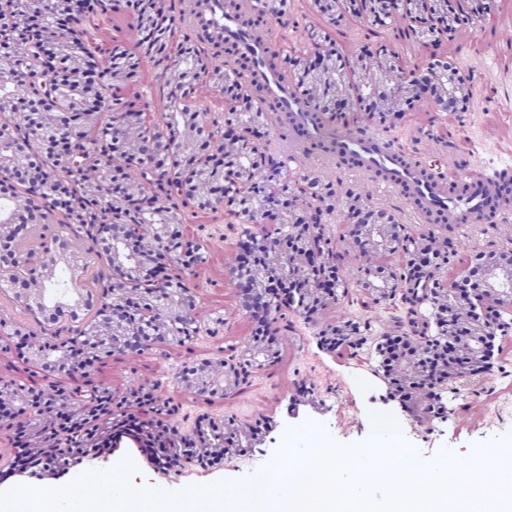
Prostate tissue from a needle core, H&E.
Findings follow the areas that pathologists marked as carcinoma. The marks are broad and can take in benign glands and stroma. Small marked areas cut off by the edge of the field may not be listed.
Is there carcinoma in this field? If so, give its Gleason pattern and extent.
Yes: prostatic adenocarcinoma, Gleason pattern 4.
Pattern 4 in about 80% of the tissue.